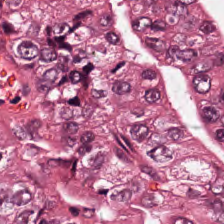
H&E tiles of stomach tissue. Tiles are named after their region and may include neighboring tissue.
Tissue type: tumor epithelium.
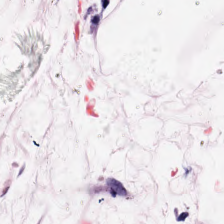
Tissue type: mucus.
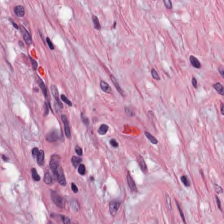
Tissue type: stroma.
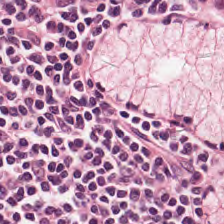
Tissue type: lymphocyte aggregate.